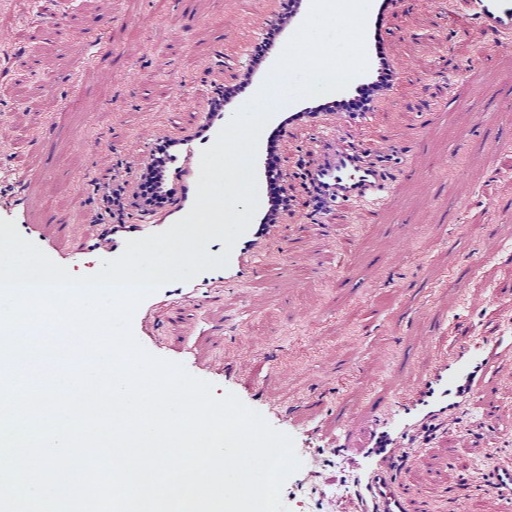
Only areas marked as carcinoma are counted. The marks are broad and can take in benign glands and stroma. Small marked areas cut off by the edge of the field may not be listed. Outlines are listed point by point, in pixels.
Prostate needle biopsy, H&E, 10×.
No carcinoma. Benign prostate.